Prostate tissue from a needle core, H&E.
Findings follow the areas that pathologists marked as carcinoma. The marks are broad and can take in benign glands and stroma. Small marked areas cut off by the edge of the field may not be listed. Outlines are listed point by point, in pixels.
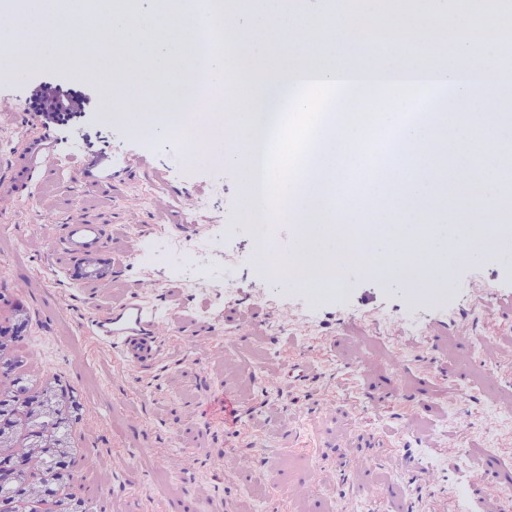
Adenocarcinoma of the prostate, Gleason pattern 4 in about 15% of the tissue.
Pattern 4:
0,274 0,511 92,511 78,479 76,394 23,345 34,332 30,276
65,223 53,236 55,271 49,273 49,286 74,290 84,297 95,297 113,284 124,265 107,251 107,244 86,225